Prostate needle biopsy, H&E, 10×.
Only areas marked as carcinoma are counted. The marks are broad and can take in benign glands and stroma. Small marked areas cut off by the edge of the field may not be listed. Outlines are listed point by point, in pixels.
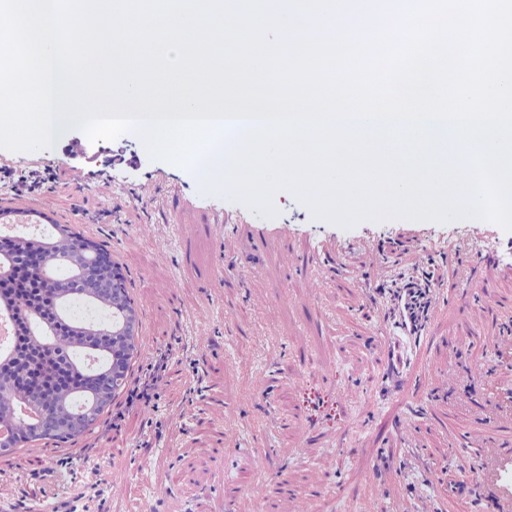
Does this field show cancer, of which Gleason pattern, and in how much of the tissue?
Yes: adenocarcinoma of the prostate, Gleason pattern 4.
Pattern 4 in about 20% of the tissue.
Cribriform pattern: absent.
Pattern 4:
(2, 182) (0, 482) (83, 425) (126, 371) (123, 290) (108, 236) (93, 217)